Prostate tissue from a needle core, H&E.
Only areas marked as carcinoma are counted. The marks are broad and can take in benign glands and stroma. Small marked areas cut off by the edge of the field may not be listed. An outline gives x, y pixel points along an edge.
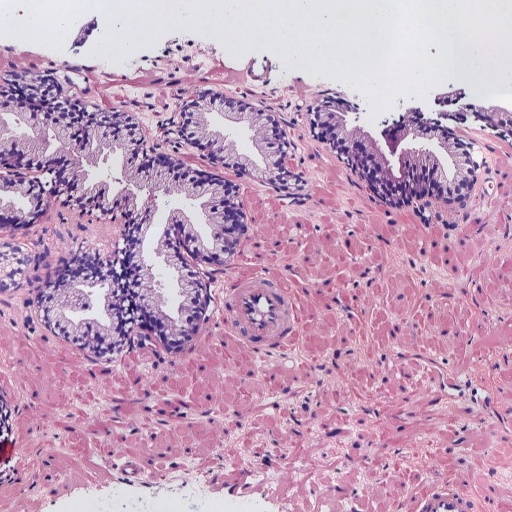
Benign prostatic tissue; no carcinoma.